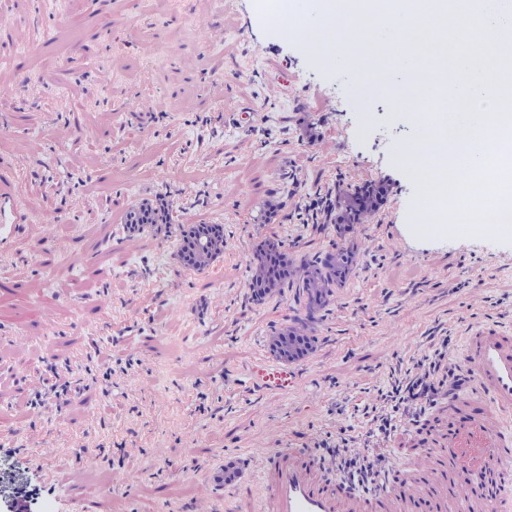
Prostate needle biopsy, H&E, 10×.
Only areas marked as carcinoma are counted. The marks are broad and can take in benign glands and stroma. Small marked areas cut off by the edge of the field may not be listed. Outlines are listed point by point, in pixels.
Adenocarcinoma, Gleason pattern 4 in about 10%, pattern 5 in about 10% and pattern 3 in under 5% of the tissue.
Cribriform pattern: absent.
Pattern 4:
319,96 305,98 290,107 287,115 275,118 278,124 285,121 292,124 305,147 286,198 254,195 237,218 187,220 177,212 170,191 158,188 153,194 142,195 135,204 127,205 118,217 118,230 122,234 138,237 151,230 154,241 158,237 174,240 169,263 186,269 194,277 207,274 223,260 230,244 231,226 247,223 255,227 260,234 251,250 255,265 246,304 265,306 277,296 291,304 284,307 285,324 268,329 262,339 266,359 277,369 295,368 306,359 317,358 323,336 316,326 334,302 332,293 342,294 350,286 365,250 364,244 352,241 350,235 364,221 374,220 394,195 396,203 394,175 368,181 349,177 338,165 336,172 340,174 332,184 328,183 332,170 323,159 323,143 330,131
Pattern 5:
511,288 507,293 497,293 496,283 488,282 482,276 470,276 432,295 425,301 425,306 457,299 460,301 458,306 471,318 464,326 466,340 462,354 452,354 455,330 450,328 450,322 437,320 425,327 410,346 396,346 387,353 388,364 382,372 383,388 370,398 328,401 320,407 320,414 331,418 336,423 319,432 312,428 286,431 270,443 269,458 284,444 312,445 327,455 338,480 358,494 367,495 375,485 385,485 392,472 391,437 397,431 412,431 426,414 444,401 477,394 481,398 495,397 483,377 480,359 473,351 472,336 477,326 511,329
Pattern 3:
251,458 231,457 224,459 222,462 219,462 218,464 210,469 211,480 208,499 202,502 200,500 199,492 197,493 196,492 184,501 179,506 178,510 179,511 222,511 216,507 208,507 207,502 218,492 226,490 231,485 236,484 242,478 246,477 250,469